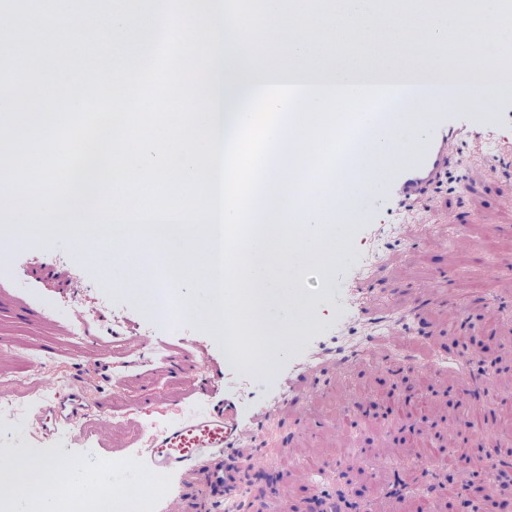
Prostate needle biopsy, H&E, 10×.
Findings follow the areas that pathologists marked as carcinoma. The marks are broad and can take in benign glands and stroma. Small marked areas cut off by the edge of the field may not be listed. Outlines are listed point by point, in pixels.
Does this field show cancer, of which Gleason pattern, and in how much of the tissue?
No carcinoma. Benign prostate.